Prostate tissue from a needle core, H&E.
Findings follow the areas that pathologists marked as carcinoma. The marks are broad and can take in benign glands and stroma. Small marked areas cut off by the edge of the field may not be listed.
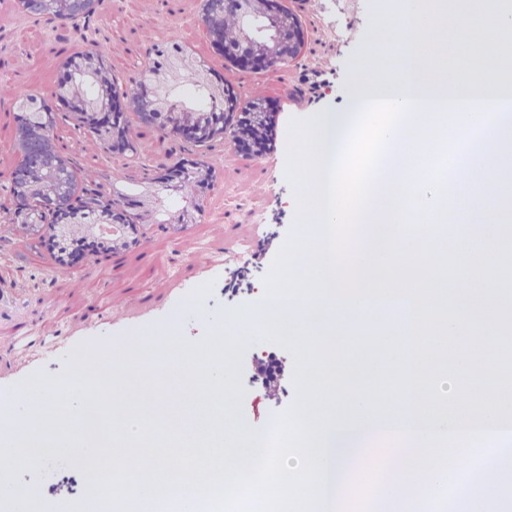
Diagnosis: adenocarcinoma
Gleason pattern 3: about 70% of the tissue